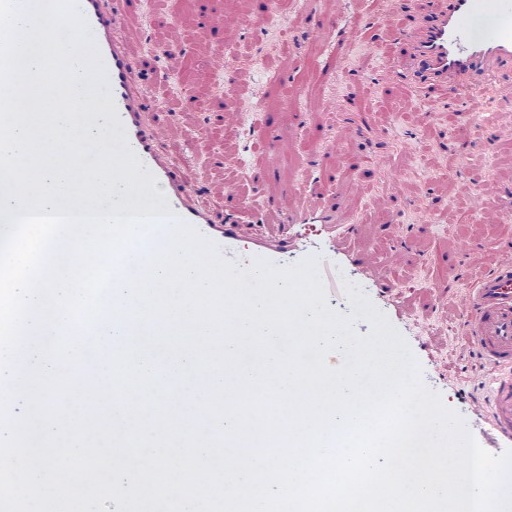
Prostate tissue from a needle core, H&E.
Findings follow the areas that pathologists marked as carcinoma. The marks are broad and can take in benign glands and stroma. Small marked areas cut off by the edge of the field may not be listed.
No carcinoma. Benign prostate.